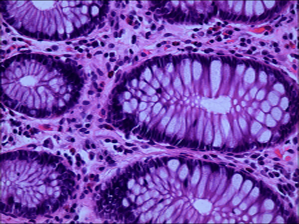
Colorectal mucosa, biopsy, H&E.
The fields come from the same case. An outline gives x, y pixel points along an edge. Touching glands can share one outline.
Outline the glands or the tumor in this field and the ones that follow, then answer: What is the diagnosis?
Crypts in the picture above:
0,15 26,37 63,40 102,26 108,0 0,0
0,62 0,102 5,107 39,118 51,113 58,116 77,102 85,75 75,61 25,50
1,153 1,213 27,218 50,216 72,192 75,175 64,167 60,157 44,151
97,201 108,223 298,223 279,194 247,171 186,156 118,168
106,121 126,136 194,150 260,149 285,141 298,121 298,84 251,58 153,57 124,72
148,0 154,18 163,17 170,23 201,24 216,17 251,26 272,21 289,0
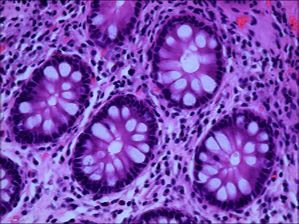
Crypts in the picture above:
0,154 0,214 4,214 15,206 23,183 17,172 17,164
77,55 52,56 18,82 22,89 11,110 18,142 55,140 87,107 91,70
133,95 114,95 78,137 72,168 83,188 99,194 119,191 148,163 158,127 153,112
92,0 87,14 91,36 107,43 122,44 124,36 135,27 144,1
131,222 131,223 195,223 187,216 180,213 176,213 166,207 160,207 148,210 142,213
191,16 169,17 158,30 150,76 169,107 203,103 224,70 221,38
248,109 219,118 195,149 194,190 227,211 261,191 274,159 271,127
Benign colorectal glands without dysplasia.